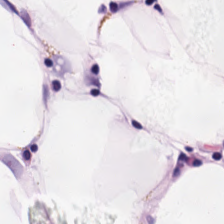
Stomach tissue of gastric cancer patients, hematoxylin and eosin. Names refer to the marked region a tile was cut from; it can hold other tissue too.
Tissue class: adipose tissue.
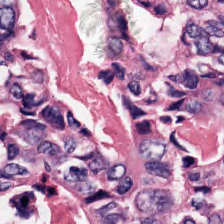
Tissue class: tumor epithelium.
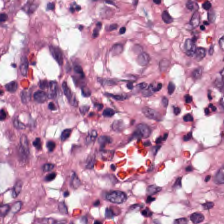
Tissue class: stroma.
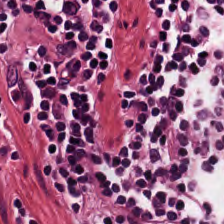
Tissue class: lymphocyte aggregate.
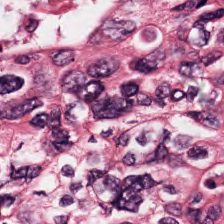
Tissue class: tumor epithelium.
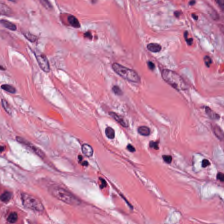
Tissue class: stroma.